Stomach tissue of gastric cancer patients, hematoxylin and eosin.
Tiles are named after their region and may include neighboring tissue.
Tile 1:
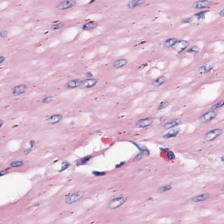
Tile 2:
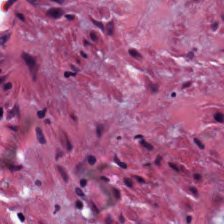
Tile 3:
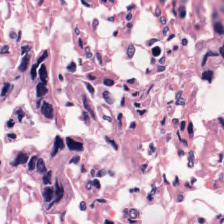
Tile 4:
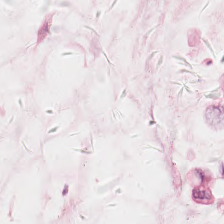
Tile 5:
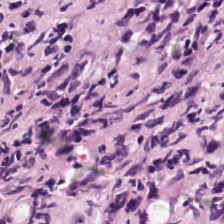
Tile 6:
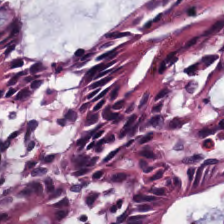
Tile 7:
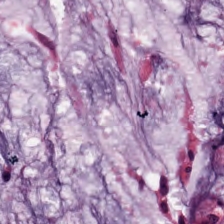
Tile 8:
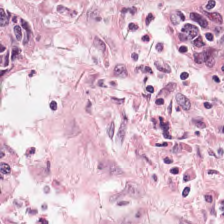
Tile 1: muscle.
Tile 2: stroma.
Tile 3: debris.
Tile 4: mucus.
Tile 5: tumor epithelium.
Tile 6: tumor epithelium.
Tile 7: mucus.
Tile 8: stroma.